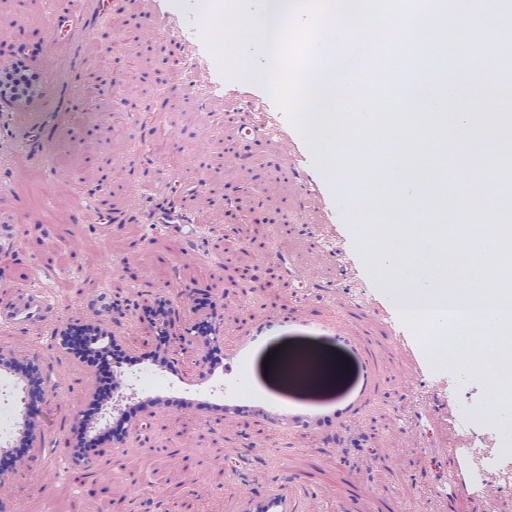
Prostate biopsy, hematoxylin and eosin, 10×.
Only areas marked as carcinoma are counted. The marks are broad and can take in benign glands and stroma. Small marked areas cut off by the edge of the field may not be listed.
Benign prostatic tissue; no carcinoma.